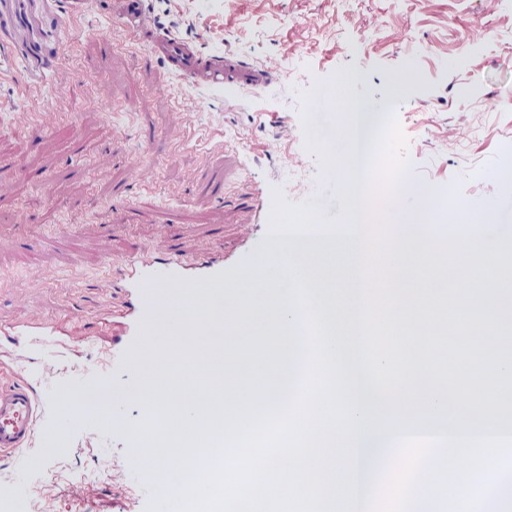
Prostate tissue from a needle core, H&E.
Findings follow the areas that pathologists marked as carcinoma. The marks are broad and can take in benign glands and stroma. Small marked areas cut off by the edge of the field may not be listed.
No carcinoma. Benign prostate.